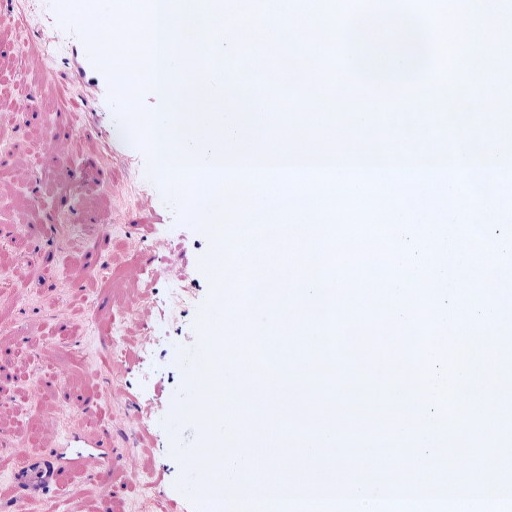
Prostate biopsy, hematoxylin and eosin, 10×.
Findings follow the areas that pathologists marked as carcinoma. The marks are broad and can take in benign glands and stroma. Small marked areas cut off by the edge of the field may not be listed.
Benign prostatic tissue; no carcinoma.